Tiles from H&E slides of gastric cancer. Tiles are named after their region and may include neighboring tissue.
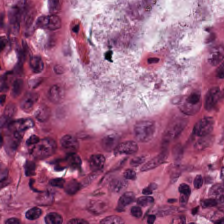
Tissue type: tumor epithelium.
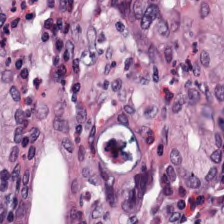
Tissue type: tumor epithelium.
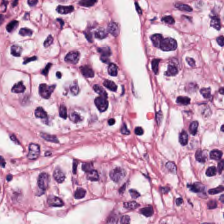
Tissue type: tumor epithelium.
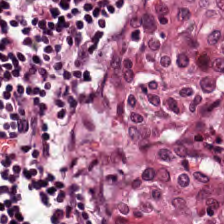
Tissue type: tumor epithelium.
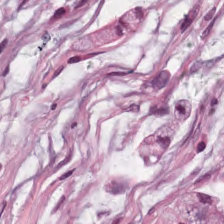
Tissue type: stroma.
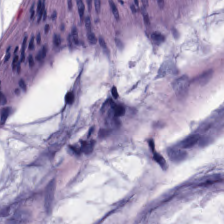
Tissue type: mucus.